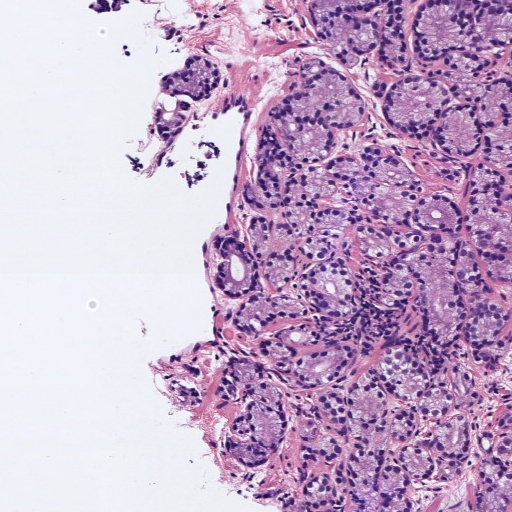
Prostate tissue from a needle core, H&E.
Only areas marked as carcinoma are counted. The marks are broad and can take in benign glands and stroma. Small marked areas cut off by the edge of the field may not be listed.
Adenocarcinoma of the prostate, Gleason pattern 4 in about 75% of the tissue.
No cribriform glands.